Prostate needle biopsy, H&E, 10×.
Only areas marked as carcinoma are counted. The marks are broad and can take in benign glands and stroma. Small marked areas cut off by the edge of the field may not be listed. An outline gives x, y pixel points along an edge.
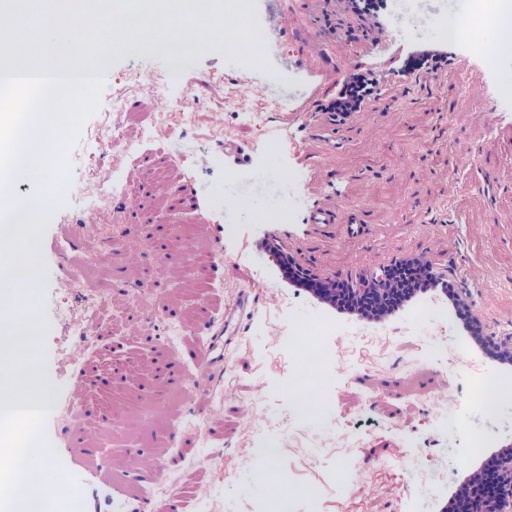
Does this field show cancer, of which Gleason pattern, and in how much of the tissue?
No carcinoma. Benign prostate.